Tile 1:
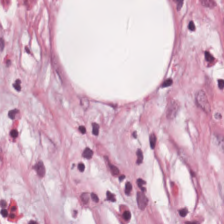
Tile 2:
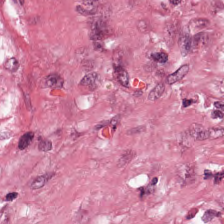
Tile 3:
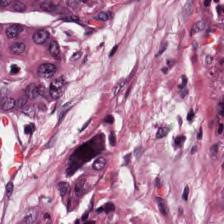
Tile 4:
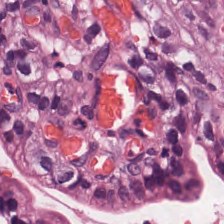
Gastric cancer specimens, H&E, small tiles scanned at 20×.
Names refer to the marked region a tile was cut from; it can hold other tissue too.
Tile 1: stroma.
Tile 2: stroma.
Tile 3: stroma.
Tile 4: tumor epithelium.